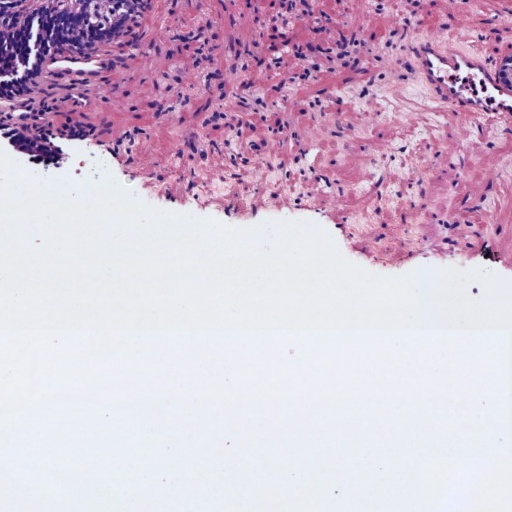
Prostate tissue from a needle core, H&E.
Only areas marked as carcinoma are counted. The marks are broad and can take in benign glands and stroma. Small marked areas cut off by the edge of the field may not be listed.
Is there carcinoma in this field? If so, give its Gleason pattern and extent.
Benign prostatic tissue; no carcinoma.